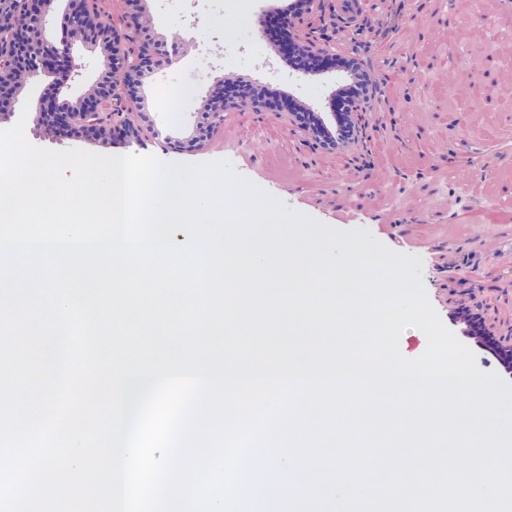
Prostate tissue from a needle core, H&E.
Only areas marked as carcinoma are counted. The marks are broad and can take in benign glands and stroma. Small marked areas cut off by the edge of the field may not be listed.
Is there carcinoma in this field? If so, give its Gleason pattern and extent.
No carcinoma. Benign prostate.